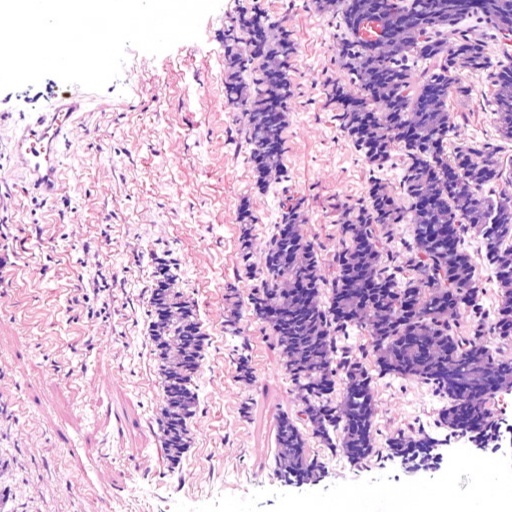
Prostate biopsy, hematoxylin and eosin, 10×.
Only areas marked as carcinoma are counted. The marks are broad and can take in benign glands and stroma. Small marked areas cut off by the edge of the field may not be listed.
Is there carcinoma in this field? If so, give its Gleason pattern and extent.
Yes: adenocarcinoma of the prostate, Gleason pattern 5.
Pattern 5 in about 55% of the tissue.